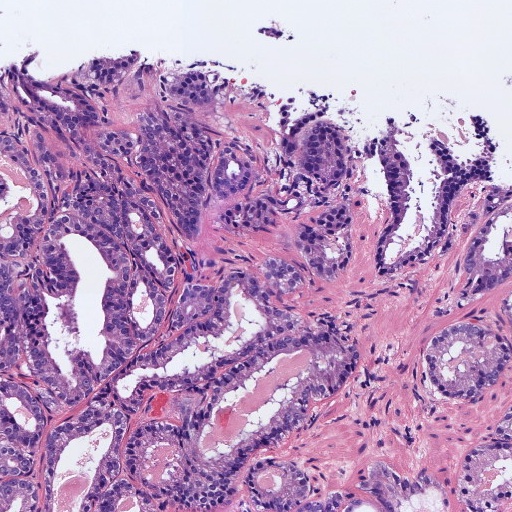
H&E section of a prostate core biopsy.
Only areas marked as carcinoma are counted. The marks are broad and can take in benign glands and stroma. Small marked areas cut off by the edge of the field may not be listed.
Diagnosis: adenocarcinoma of the prostate
Gleason pattern 3: nearly all of the tissue